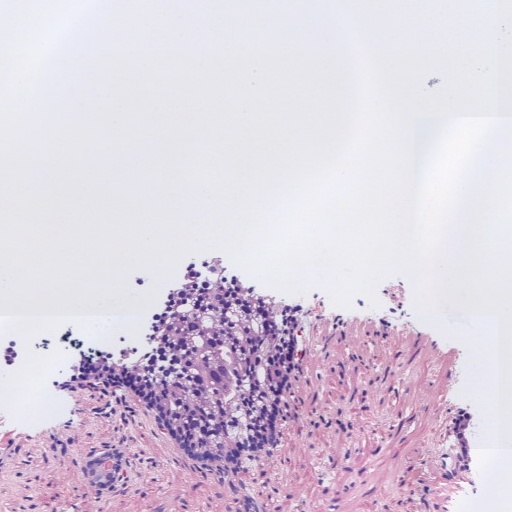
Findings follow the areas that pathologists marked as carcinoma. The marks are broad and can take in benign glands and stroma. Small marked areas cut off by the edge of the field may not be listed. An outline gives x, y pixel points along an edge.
Prostate biopsy, hematoxylin and eosin, 10×.
Adenocarcinoma of the prostate, Gleason pattern 4 in about 30% of the tissue.
There is a cribriform component.
Pattern 4:
(200, 271) (164, 296) (133, 362) (110, 370) (92, 352) (78, 351) (67, 376) (52, 388) (67, 399) (121, 394) (160, 426) (185, 463) (202, 471) (236, 468) (239, 511) (258, 511) (247, 448) (272, 437) (303, 323) (270, 295)